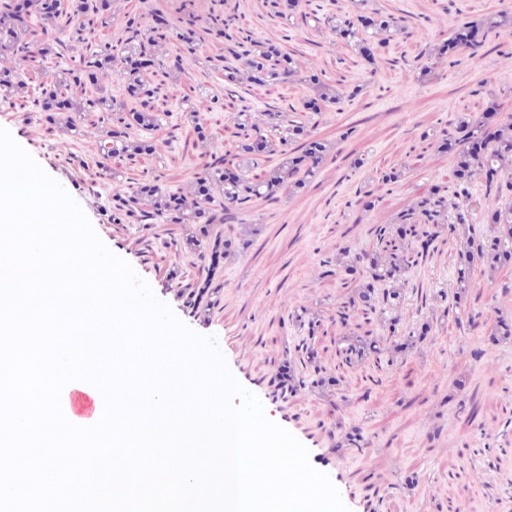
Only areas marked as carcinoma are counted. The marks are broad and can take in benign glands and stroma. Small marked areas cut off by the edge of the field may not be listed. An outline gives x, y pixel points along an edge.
Prostate biopsy, hematoxylin and eosin, 10×.
Diagnosis: adenocarcinoma of the prostate
Gleason pattern 5: nearly all of the tissue
Pattern 5:
0,0 0,124 214,330 326,220 261,317 272,393 386,488 471,465 511,410 511,94 447,121 511,69 511,0